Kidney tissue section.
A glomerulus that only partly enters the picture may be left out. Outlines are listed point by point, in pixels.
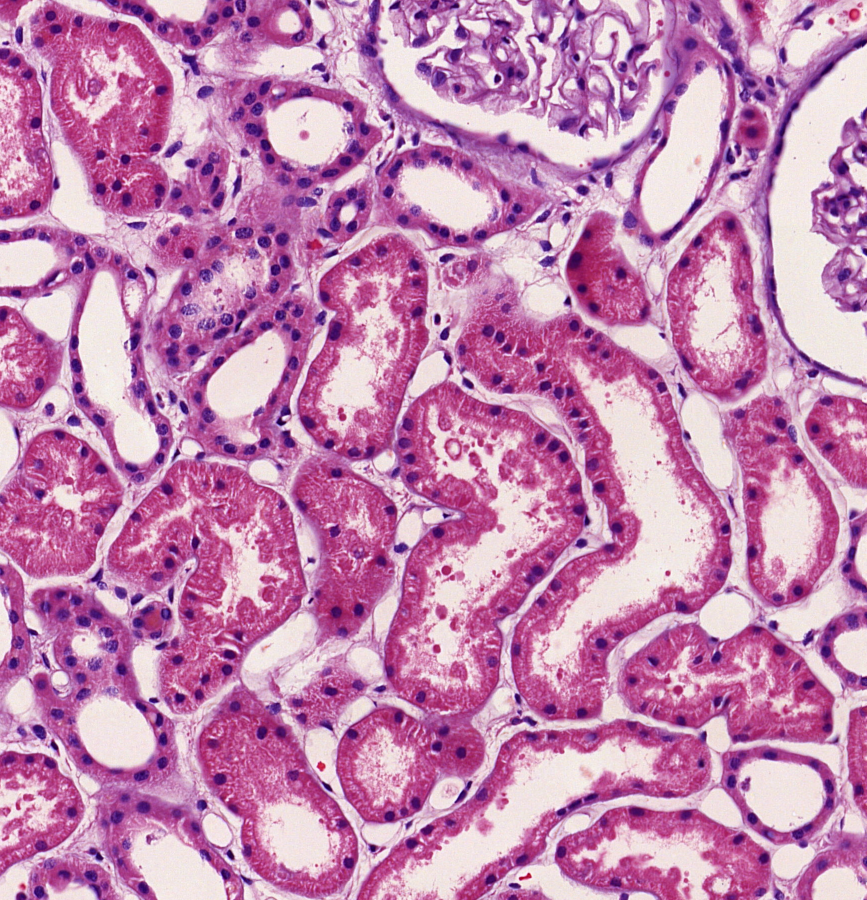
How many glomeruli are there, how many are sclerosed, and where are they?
2 glomeruli, none sclerosed.
Normal:
- 391,104 469,161 568,177 653,134 701,0 384,0 (cut by the edge)
- 866,20 760,88 732,179 744,277 795,358 866,416 (cut by the edge)